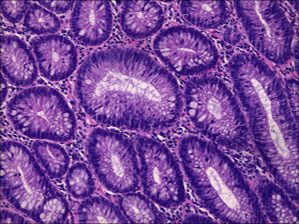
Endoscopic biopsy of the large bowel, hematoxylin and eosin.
Diagnosis: low-grade dysplasia (intraepithelial neoplasia).